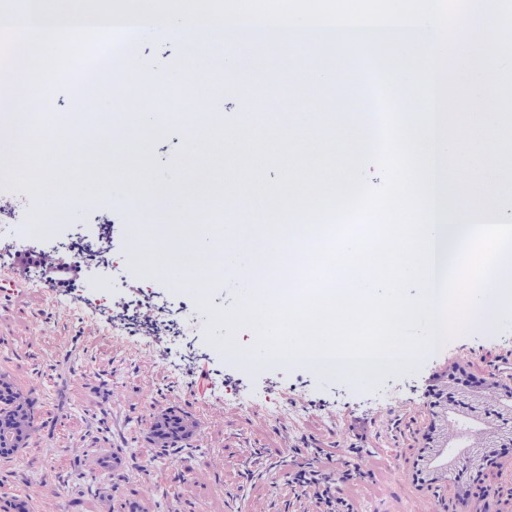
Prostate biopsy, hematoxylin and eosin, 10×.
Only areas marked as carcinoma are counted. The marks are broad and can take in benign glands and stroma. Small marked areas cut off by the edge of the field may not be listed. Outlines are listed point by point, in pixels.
Prostatic adenocarcinoma, Gleason pattern 4 in about 25% of the tissue.
Pattern 4:
0,367 0,511 45,511 44,500 56,511 188,511 182,491 198,473 192,455 210,430 202,415 162,408 145,418 128,451 114,453 103,443 113,433 110,387 79,384 75,400 64,375 52,395 54,417 35,424 41,388 21,391